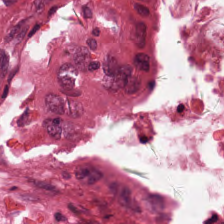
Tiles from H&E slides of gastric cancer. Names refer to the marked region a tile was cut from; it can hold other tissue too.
Tissue type: tumor epithelium.
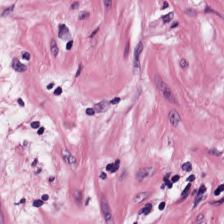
Tissue type: stroma.